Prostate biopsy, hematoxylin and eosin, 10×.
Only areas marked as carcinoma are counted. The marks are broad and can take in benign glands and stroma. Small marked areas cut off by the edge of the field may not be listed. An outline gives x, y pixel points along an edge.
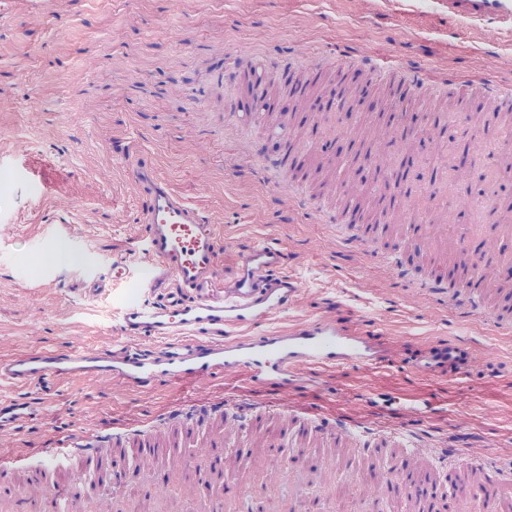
Benign prostatic tissue; no carcinoma.